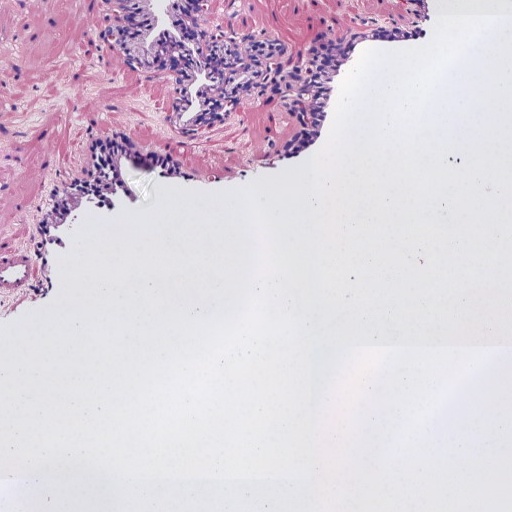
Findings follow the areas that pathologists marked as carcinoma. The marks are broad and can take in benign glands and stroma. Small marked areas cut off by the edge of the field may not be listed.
Prostate needle biopsy, H&E, 10×.
Benign prostatic tissue; no carcinoma.